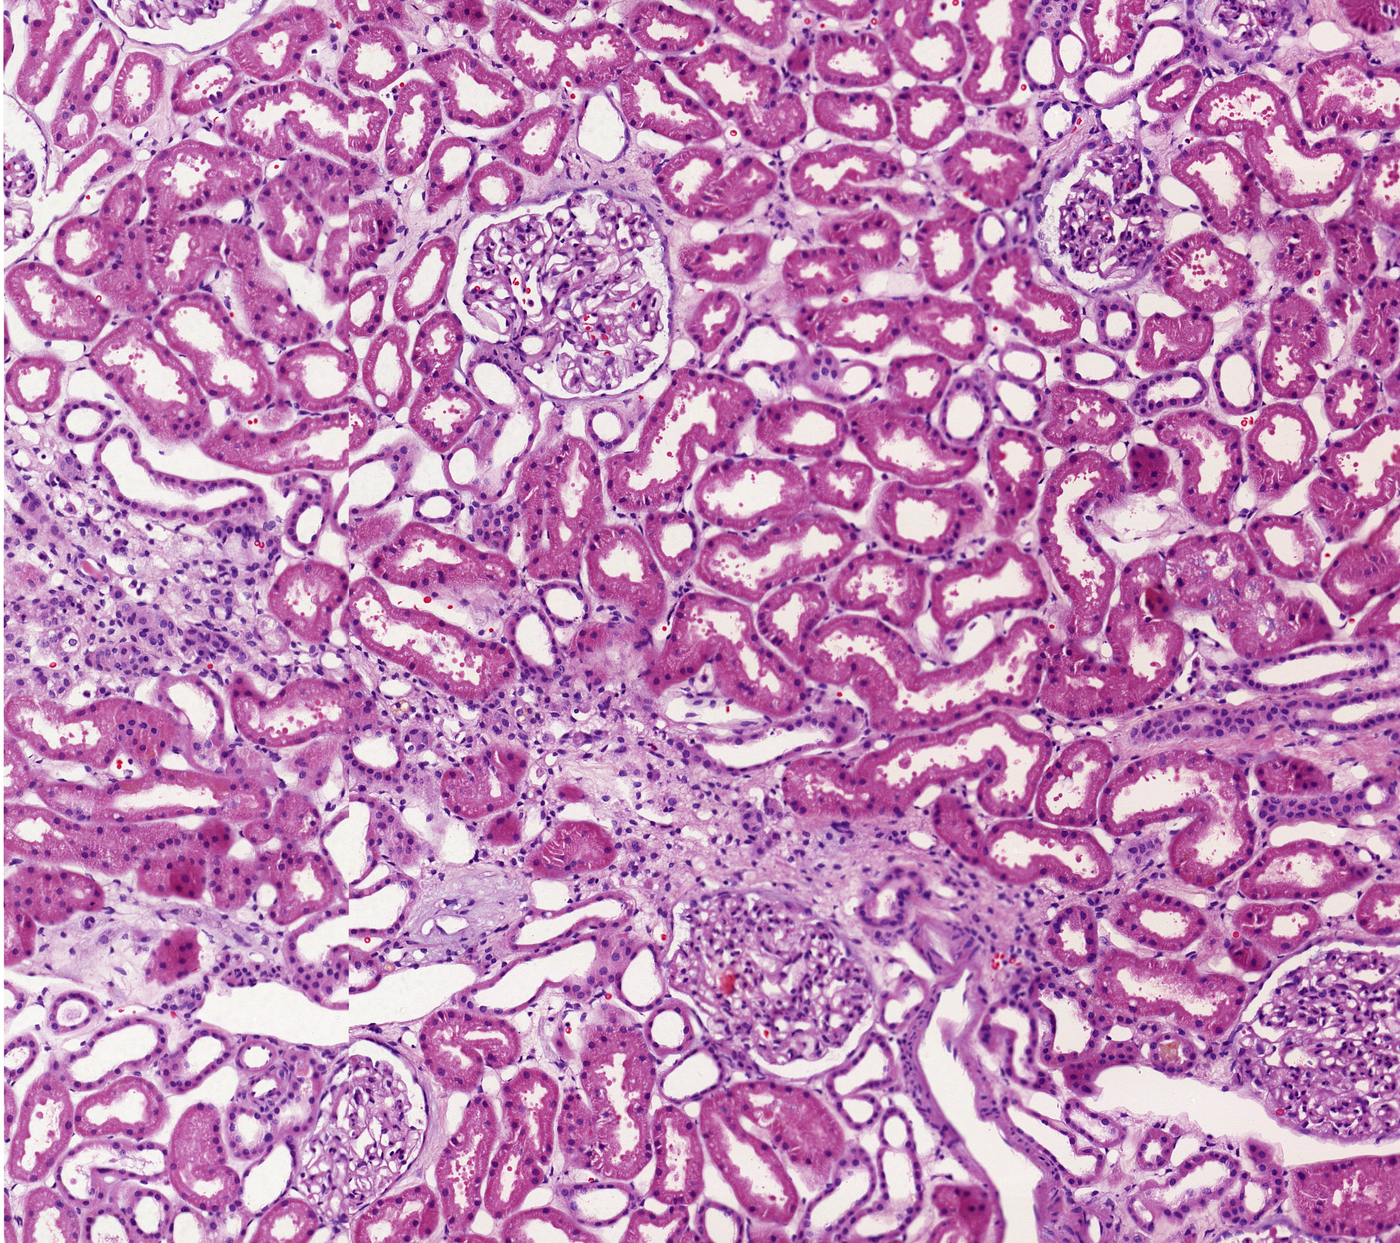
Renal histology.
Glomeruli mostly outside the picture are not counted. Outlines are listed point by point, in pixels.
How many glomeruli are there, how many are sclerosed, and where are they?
5 glomeruli, none sclerosed.
Normal:
- 398,1042 366,1040 339,1055 301,1107 291,1138 294,1169 325,1227 358,1222 384,1202 426,1155 438,1129 435,1090 422,1064
- 488,205 449,239 442,288 460,333 551,403 601,409 647,396 676,358 682,314 662,214 625,182 543,187
- 683,894 665,921 658,955 663,987 686,1011 714,1025 737,1057 765,1074 803,1075 852,1048 870,1021 878,986 858,929 836,905 796,885 746,876 710,880
- 1111,125 1047,167 1032,203 1033,243 1050,273 1079,294 1117,293 1145,271 1168,203 1165,167 1145,137
- 1346,934 1305,952 1265,982 1241,1020 1228,1065 1263,1115 1301,1137 1344,1146 1398,1146 1399,937 (cut by the edge)